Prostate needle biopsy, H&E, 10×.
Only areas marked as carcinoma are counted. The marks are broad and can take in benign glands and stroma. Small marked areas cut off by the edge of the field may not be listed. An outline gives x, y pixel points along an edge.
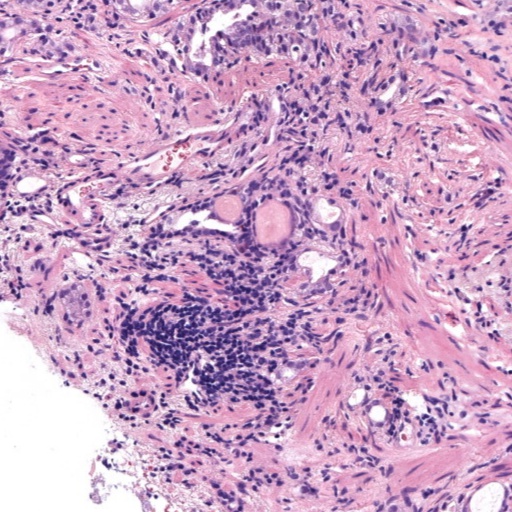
Diagnosis: prostatic adenocarcinoma
Gleason pattern 4: about 5% of the tissue
No cribriform glands.
Pattern 4:
(4, 0) (14, 6) (0, 12) (0, 48) (27, 40) (32, 54) (42, 56) (54, 66) (68, 66) (86, 51) (78, 32) (60, 20) (41, 18) (43, 13) (69, 0)
(113, 0) (125, 22) (146, 26) (166, 56) (201, 76) (237, 63) (260, 69) (303, 62) (325, 23) (339, 35) (350, 31) (353, 9) (345, 12) (341, 0)